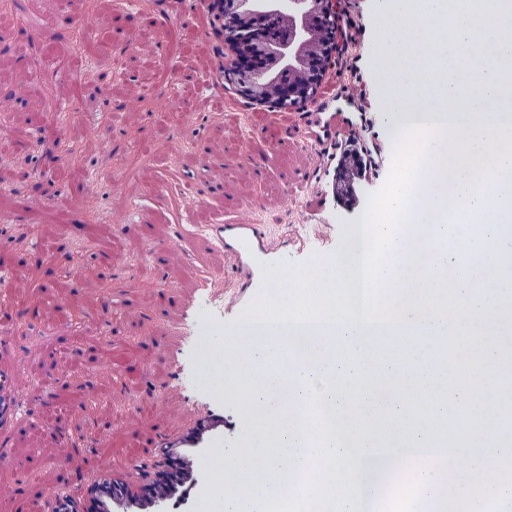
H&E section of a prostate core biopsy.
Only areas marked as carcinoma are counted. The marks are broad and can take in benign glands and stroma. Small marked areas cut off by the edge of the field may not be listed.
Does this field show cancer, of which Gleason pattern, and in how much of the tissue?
Benign prostatic tissue; no carcinoma.